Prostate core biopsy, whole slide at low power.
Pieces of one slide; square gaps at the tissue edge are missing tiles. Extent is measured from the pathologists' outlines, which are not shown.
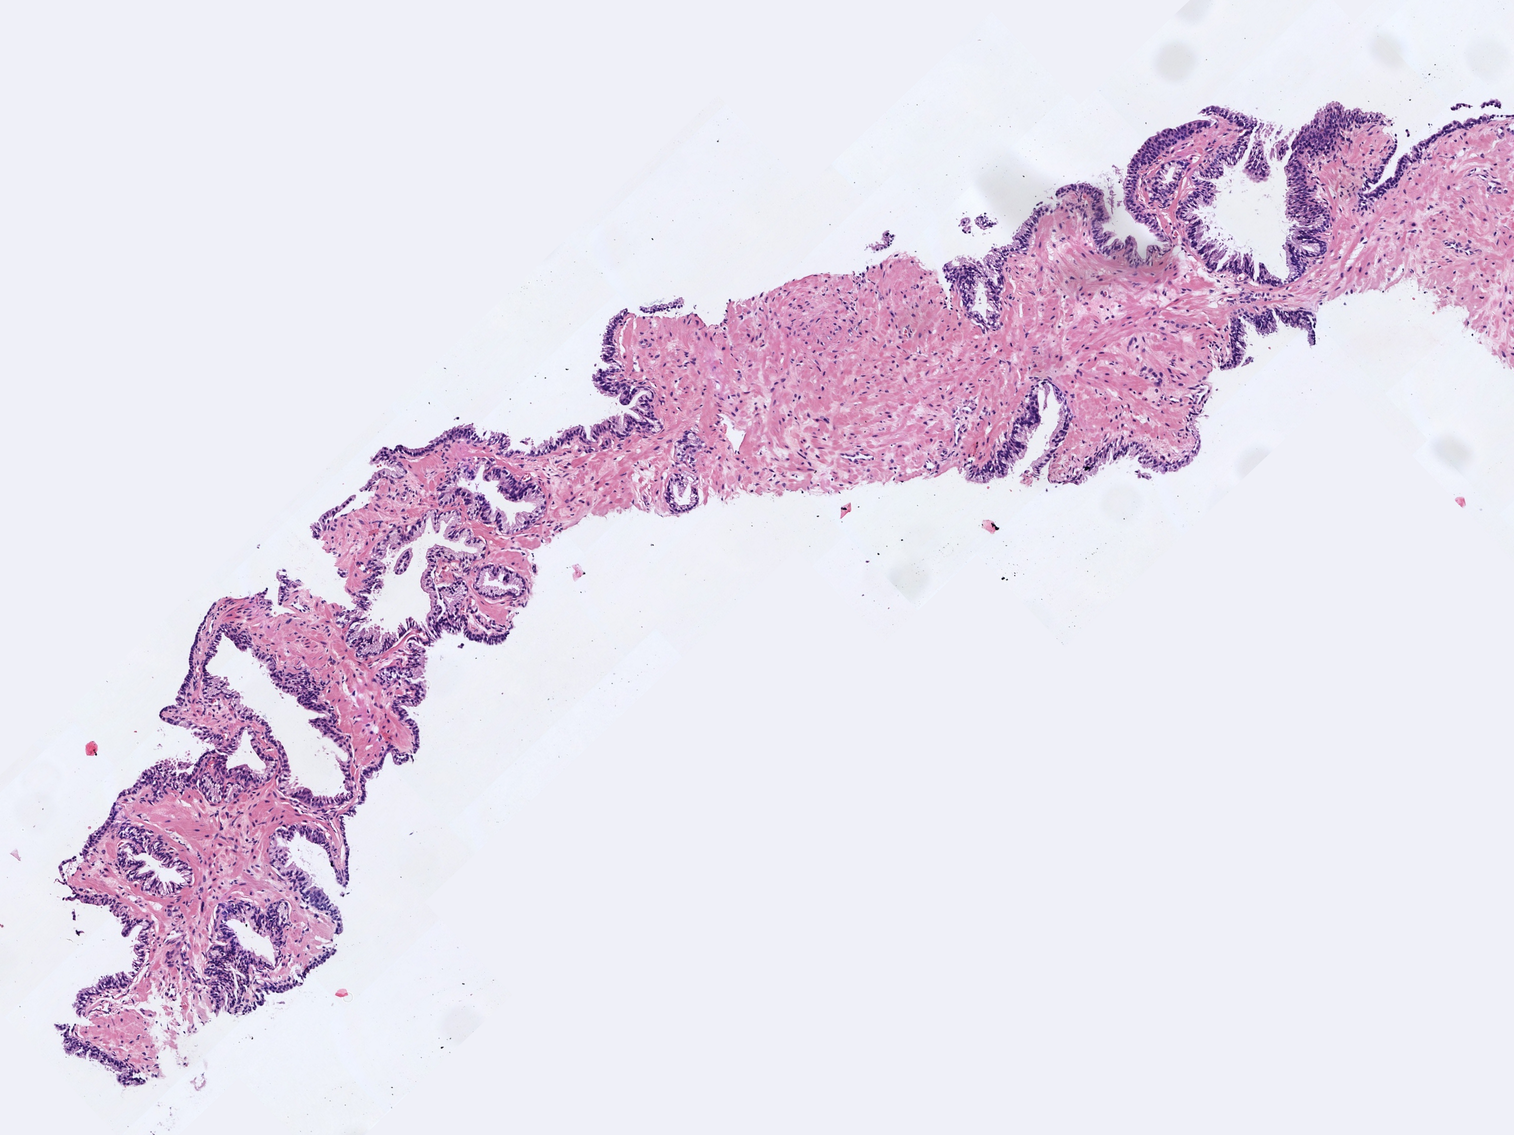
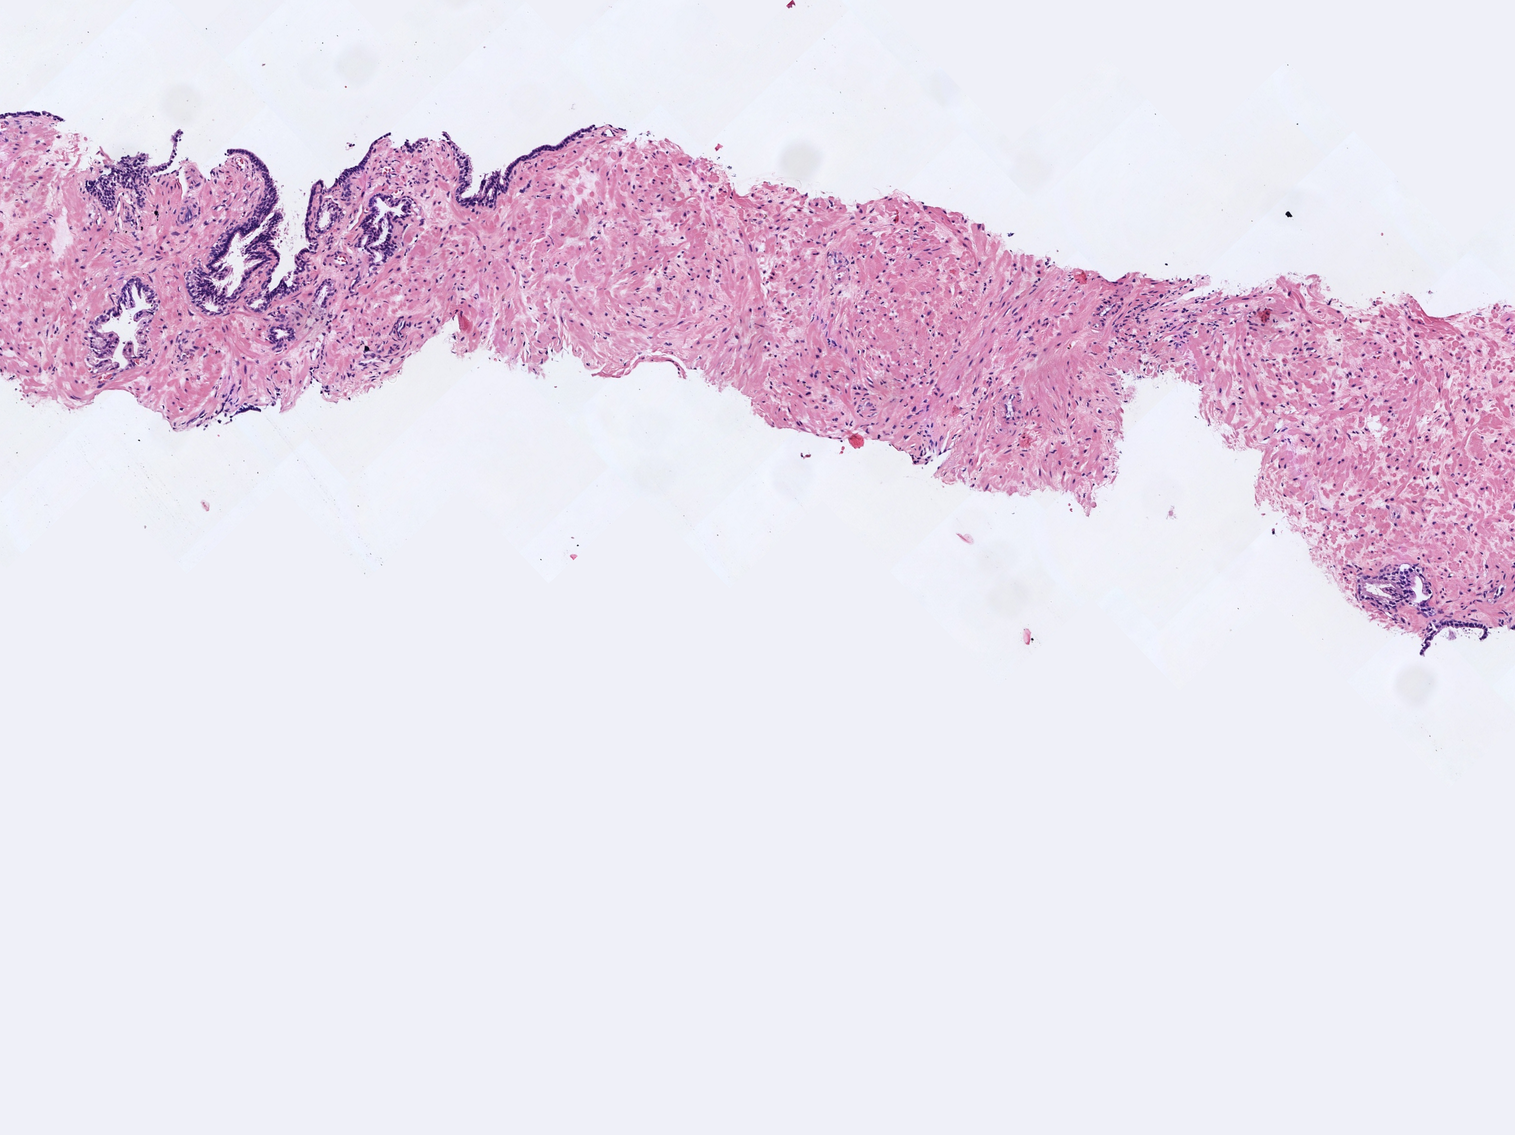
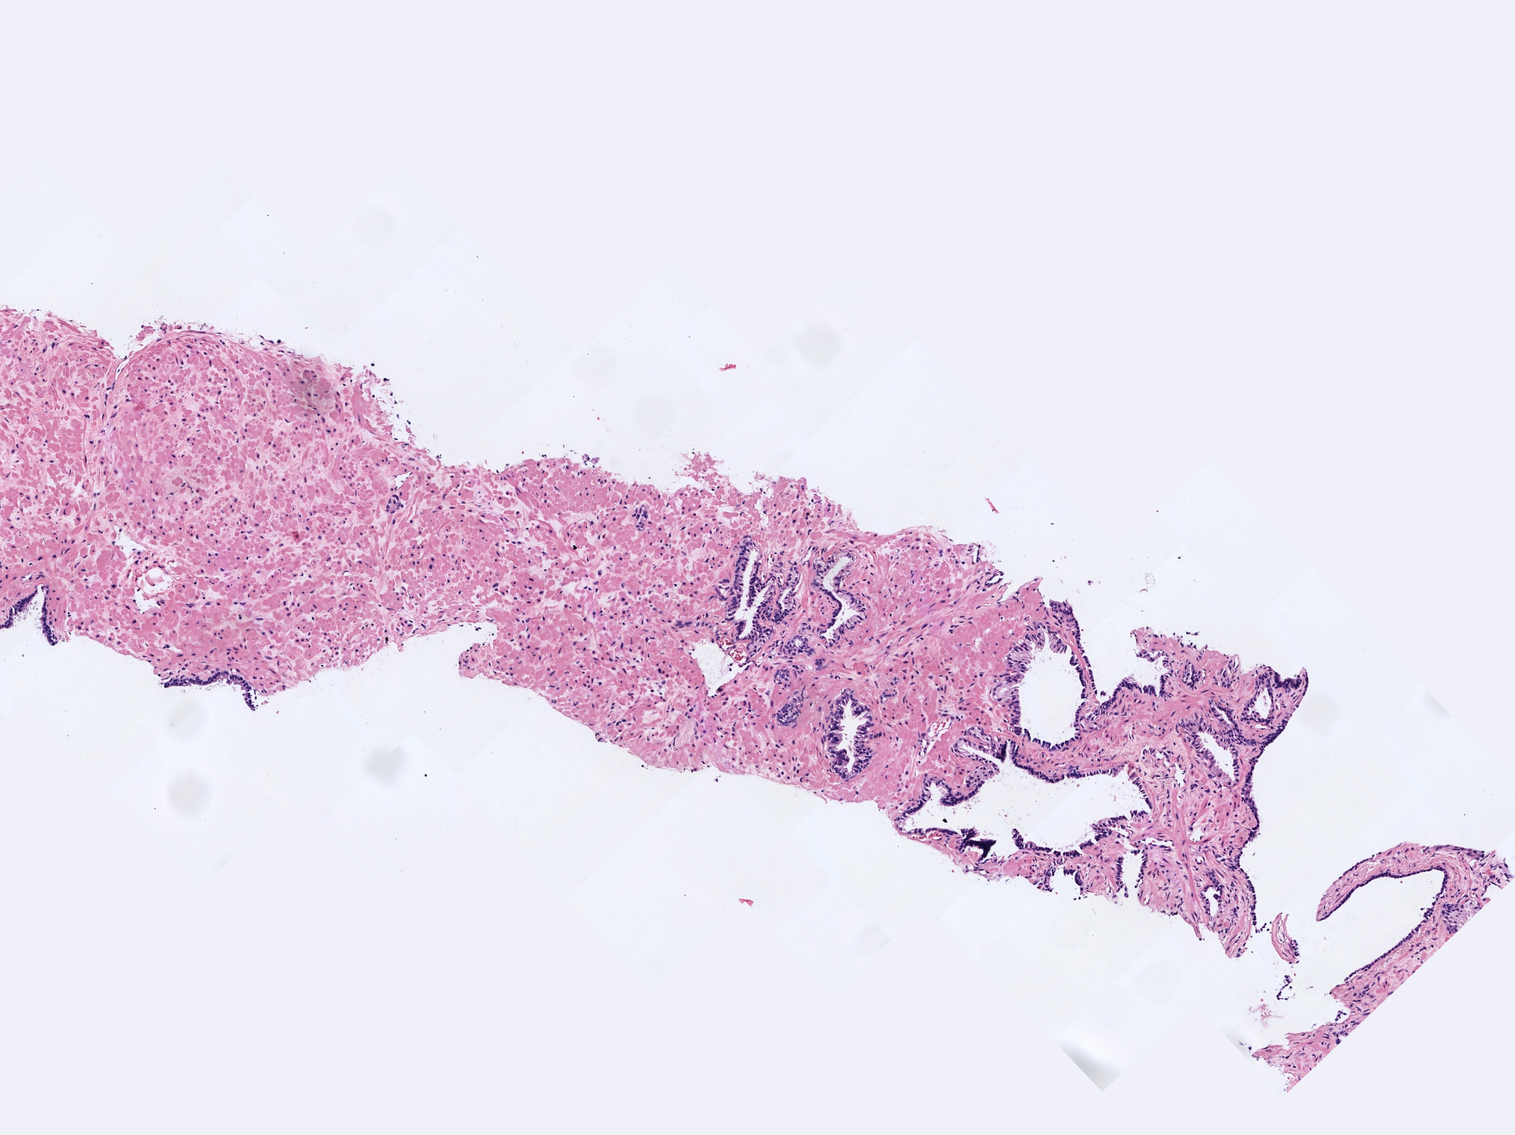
Diagnosis: benign prostatic tissue, negative for malignancy.